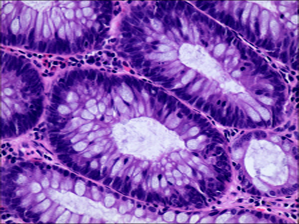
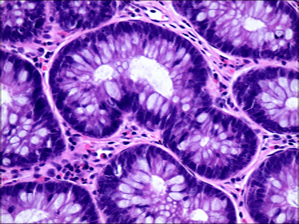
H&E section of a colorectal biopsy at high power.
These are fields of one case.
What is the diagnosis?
Low-grade intraepithelial neoplasia.